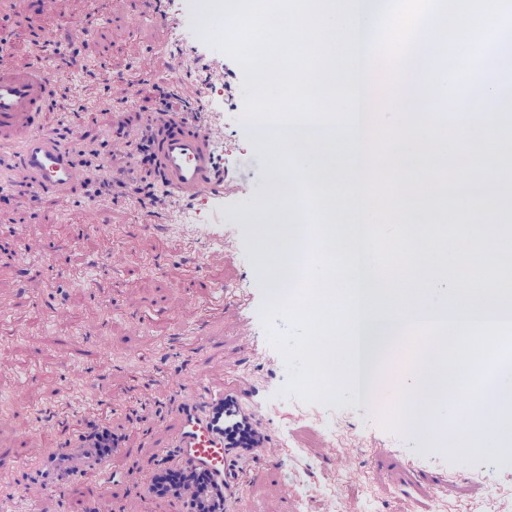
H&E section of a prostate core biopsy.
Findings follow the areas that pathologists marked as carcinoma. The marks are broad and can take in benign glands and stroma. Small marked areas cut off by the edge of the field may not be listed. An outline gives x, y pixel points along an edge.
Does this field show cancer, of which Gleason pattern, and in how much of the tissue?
Benign prostatic tissue; no carcinoma.